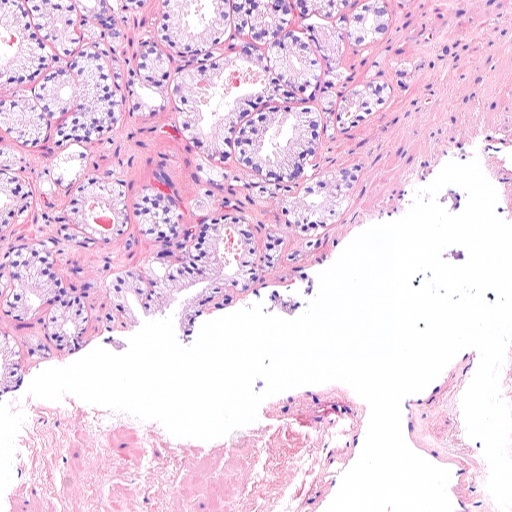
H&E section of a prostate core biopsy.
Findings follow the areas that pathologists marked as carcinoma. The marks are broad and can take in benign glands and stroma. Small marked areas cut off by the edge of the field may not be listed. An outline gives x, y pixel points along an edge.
Adenocarcinoma, Gleason pattern 3 in about 60% of the tissue.
Pattern 3:
0,399 82,336 101,282 167,259 199,221 320,235 354,191 421,0 212,0 199,30 174,23 173,0 0,0 0,46 25,51 0,67